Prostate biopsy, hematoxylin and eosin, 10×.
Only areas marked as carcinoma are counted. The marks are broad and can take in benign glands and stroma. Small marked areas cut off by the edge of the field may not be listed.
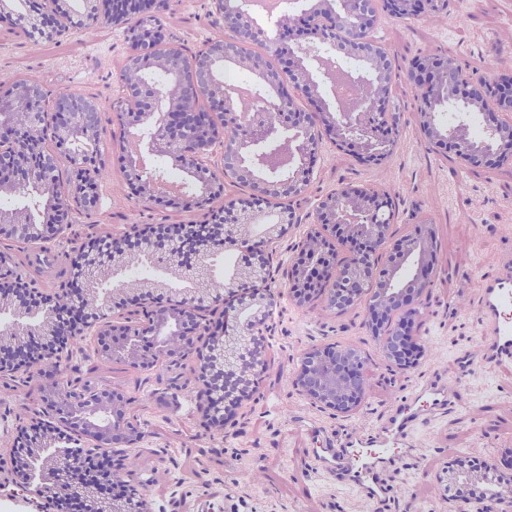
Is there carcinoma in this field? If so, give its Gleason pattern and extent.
Yes: adenocarcinoma of the prostate, Gleason pattern 3.
Pattern 3 in nearly all of the tissue.